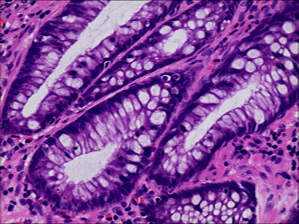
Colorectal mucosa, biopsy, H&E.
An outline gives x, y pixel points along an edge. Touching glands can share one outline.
Glands:
182,0 70,0 33,41 0,115 0,134 33,134 47,127 105,66
196,68 152,77 90,108 36,150 26,180 53,210 77,214 117,203 140,177
238,0 201,0 158,26 143,42 134,46 98,78 76,106 96,100 142,75 191,55 224,28 232,17
254,185 247,181 206,183 161,195 153,203 141,203 139,207 149,223 255,223
298,0 228,47 160,142 151,179 180,185 234,136 260,134 298,100
Diagnosis: low-grade dysplasia (intraepithelial neoplasia).